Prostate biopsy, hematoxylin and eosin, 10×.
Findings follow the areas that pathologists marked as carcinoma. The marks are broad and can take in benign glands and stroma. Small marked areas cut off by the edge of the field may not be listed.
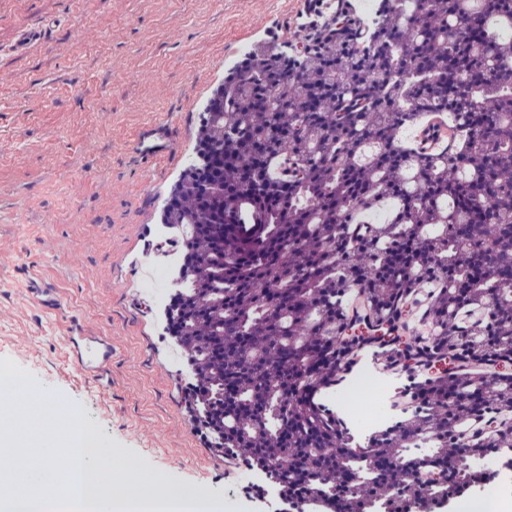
Prostatic adenocarcinoma, Gleason pattern 4 in about 65% of the tissue.
There is a cribriform component.